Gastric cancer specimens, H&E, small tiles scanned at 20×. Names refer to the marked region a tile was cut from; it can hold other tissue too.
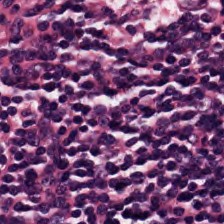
Tissue class: lymphocyte aggregate.
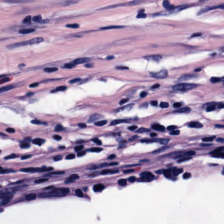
Tissue class: stroma.
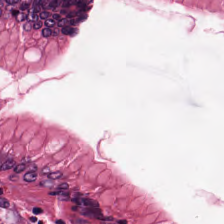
Tissue class: normal gastric mucosa.
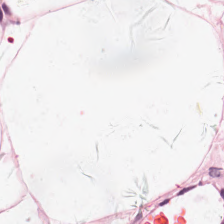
Tissue class: adipose tissue.